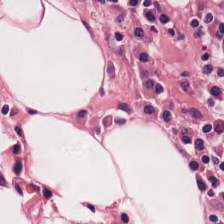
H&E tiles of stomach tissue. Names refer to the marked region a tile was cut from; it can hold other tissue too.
Tissue type: adipose tissue.
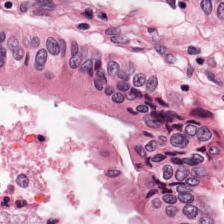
Tissue type: tumor epithelium.
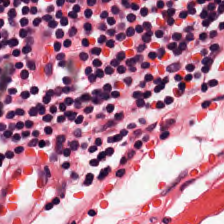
Tissue type: lymphocyte aggregate.
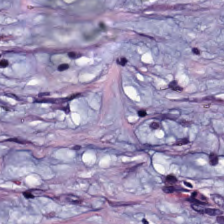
Tissue type: mucus.